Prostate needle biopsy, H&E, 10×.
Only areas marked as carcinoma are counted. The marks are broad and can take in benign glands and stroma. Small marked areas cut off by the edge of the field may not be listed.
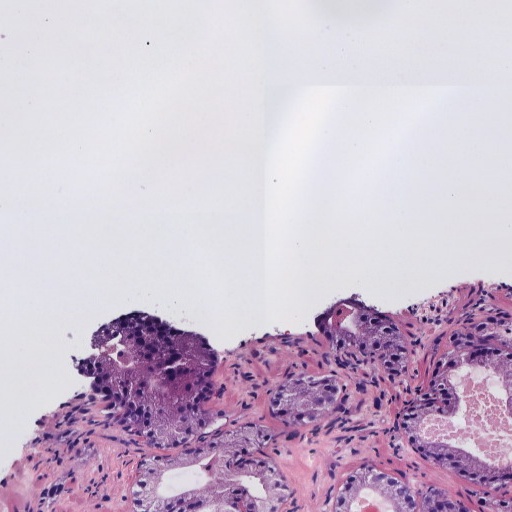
Diagnosis: adenocarcinoma
Gleason pattern 3: about 70% of the tissue